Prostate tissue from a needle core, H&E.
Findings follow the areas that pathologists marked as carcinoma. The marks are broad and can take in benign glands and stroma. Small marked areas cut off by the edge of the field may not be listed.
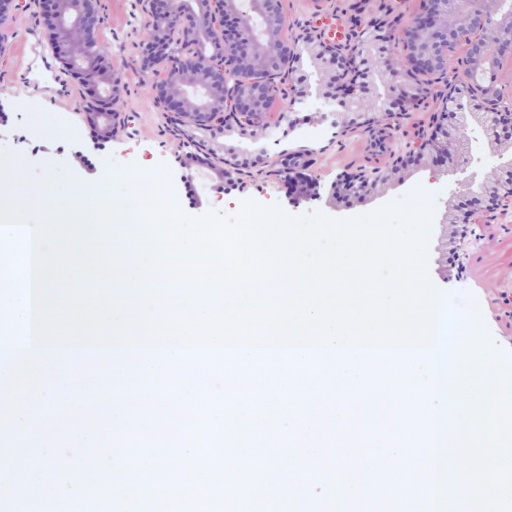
Adenocarcinoma, Gleason pattern 3 in about 50% of the tissue.